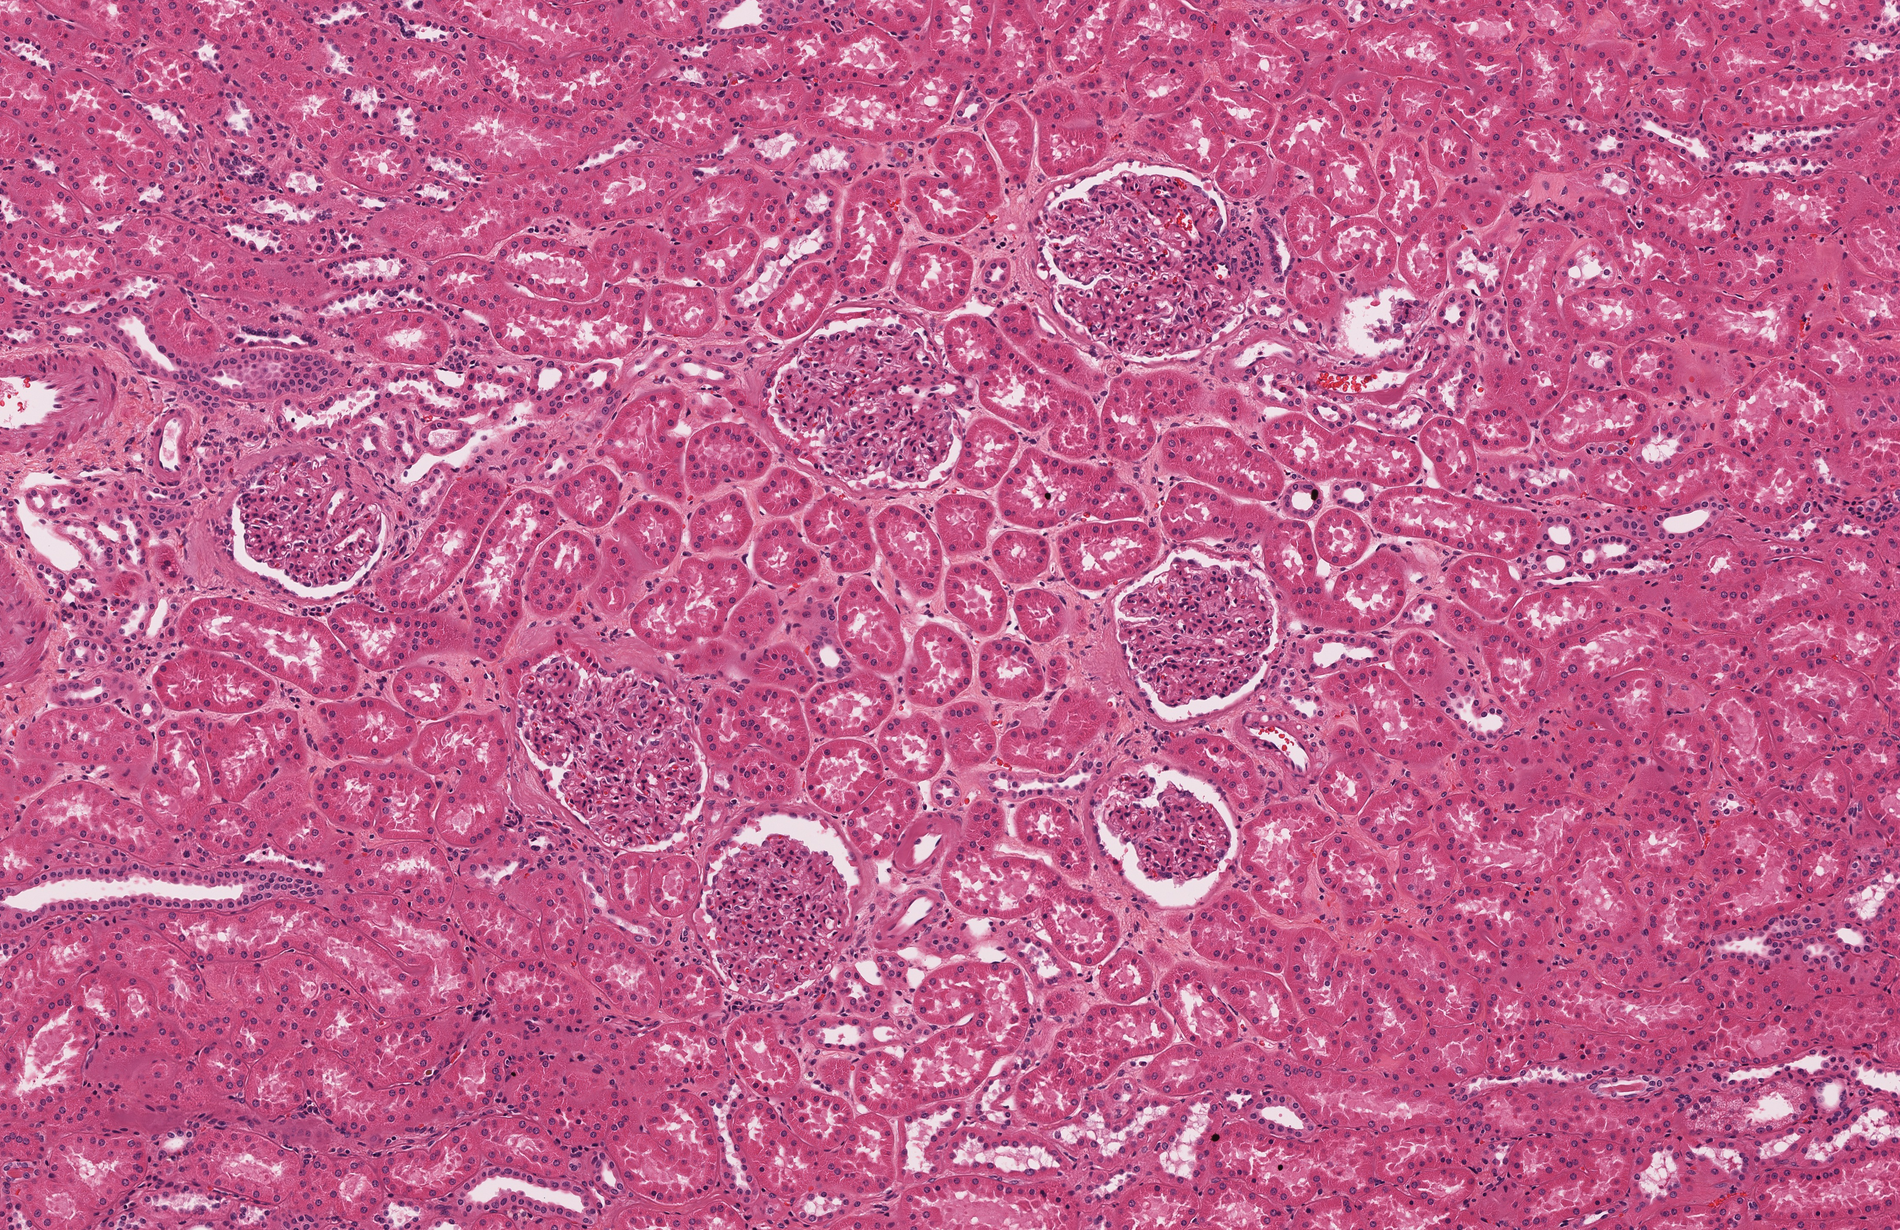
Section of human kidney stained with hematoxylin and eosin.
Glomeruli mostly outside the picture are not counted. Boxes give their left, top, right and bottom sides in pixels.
Non-sclerosed glomerulus: left=221, top=449, right=391, bottom=603
Non-sclerosed glomerulus: left=512, top=641, right=722, bottom=863
Non-sclerosed glomerulus: left=691, top=797, right=875, bottom=1003
Non-sclerosed glomerulus: left=763, top=305, right=983, bottom=496
Non-sclerosed glomerulus: left=1029, top=155, right=1297, bottom=371
Non-sclerosed glomerulus: left=1086, top=757, right=1245, bottom=910
Non-sclerosed glomerulus: left=1112, top=538, right=1289, bottom=728
7 glomeruli, none sclerotic.